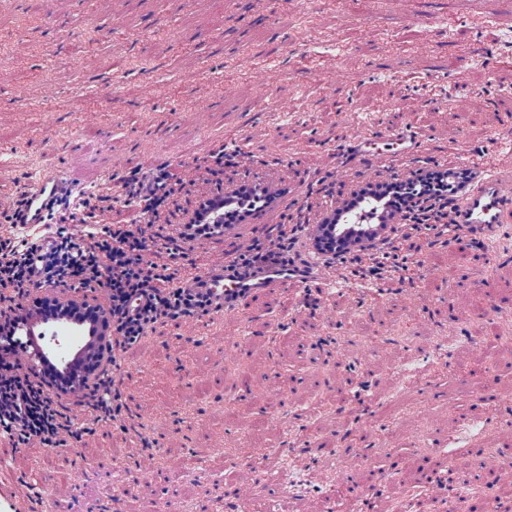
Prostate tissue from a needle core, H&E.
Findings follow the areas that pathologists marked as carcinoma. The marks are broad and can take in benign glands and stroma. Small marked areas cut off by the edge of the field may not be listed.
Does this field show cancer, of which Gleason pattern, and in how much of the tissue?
Benign prostatic tissue; no carcinoma.